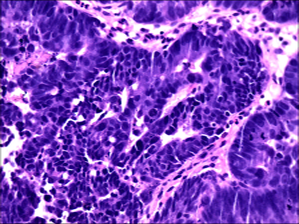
Colorectal mucosa, biopsy, H&E.
Diagnosis: adenocarcinoma.